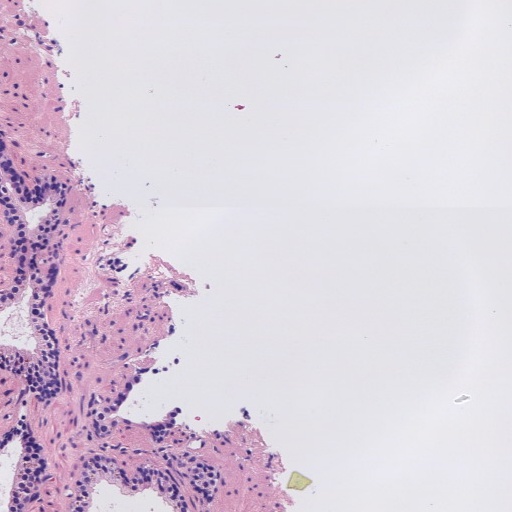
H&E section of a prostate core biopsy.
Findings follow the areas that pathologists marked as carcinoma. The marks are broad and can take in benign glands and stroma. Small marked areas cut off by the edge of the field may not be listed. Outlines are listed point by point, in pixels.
Benign prostatic tissue; no carcinoma.